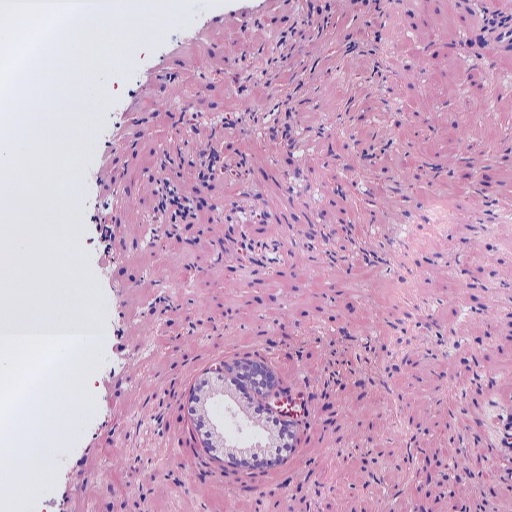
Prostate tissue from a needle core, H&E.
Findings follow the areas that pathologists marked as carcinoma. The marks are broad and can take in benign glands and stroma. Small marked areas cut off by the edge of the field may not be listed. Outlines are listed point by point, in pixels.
No carcinoma. Benign prostate.